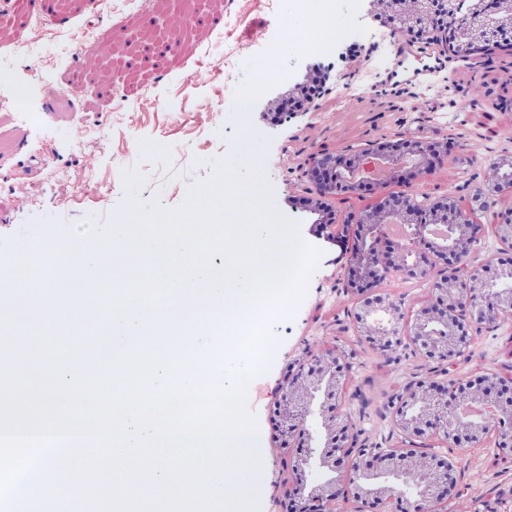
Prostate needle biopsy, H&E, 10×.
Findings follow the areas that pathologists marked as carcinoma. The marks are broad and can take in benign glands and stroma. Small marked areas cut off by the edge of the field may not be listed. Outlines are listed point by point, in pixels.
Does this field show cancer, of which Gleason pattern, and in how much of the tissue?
Yes: prostatic adenocarcinoma, Gleason pattern 3.
Pattern 3 in about 50% of the tissue.
Pattern 3:
511,149 443,197 423,185 469,157 459,132 303,167 303,183 357,205 359,247 291,381 280,430 303,456 280,481 283,511 511,511